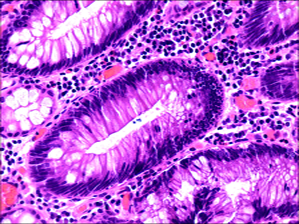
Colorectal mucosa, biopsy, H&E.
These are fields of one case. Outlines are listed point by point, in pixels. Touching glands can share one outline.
Glands in the picture above:
(0, 71) (29, 77) (80, 63) (115, 41) (158, 0) (28, 0) (23, 16) (0, 39)
(52, 92) (37, 83) (3, 92) (0, 95) (0, 135) (25, 135) (48, 119) (54, 109)
(0, 214) (0, 223) (45, 223) (39, 212) (32, 208) (13, 208)
(223, 92) (186, 62) (149, 62) (85, 96) (31, 151) (31, 176) (69, 198) (121, 182) (208, 129)
(298, 156) (264, 143) (206, 150) (161, 173) (135, 199) (135, 221) (104, 211) (90, 223) (298, 223)
(242, 42) (246, 46) (275, 42) (298, 30) (298, 0) (256, 0) (251, 6)
(298, 61) (278, 63) (270, 67) (262, 79) (262, 93) (275, 99) (298, 100)
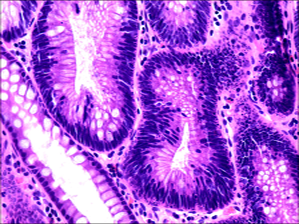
Glands in the picture above:
(0, 0) (0, 36) (6, 41) (23, 36) (30, 14) (36, 6) (35, 0)
(0, 47) (0, 120) (68, 223) (137, 223) (108, 173) (51, 121) (20, 65)
(44, 0) (32, 34) (44, 101) (77, 140) (98, 150) (115, 147) (136, 115) (135, 0)
(228, 50) (173, 51) (144, 63) (146, 121) (124, 161) (140, 196) (187, 210) (221, 207) (232, 197) (233, 167) (214, 106) (216, 89) (236, 77)
(144, 0) (151, 25) (165, 41) (181, 47) (194, 41) (205, 41) (207, 0)
(239, 119) (234, 141) (247, 213) (219, 223) (298, 223) (298, 155) (268, 123)
(256, 0) (266, 35) (258, 93) (270, 113) (288, 114) (298, 106) (298, 0)
Impression: low-grade dysplasia (intraepithelial neoplasia).